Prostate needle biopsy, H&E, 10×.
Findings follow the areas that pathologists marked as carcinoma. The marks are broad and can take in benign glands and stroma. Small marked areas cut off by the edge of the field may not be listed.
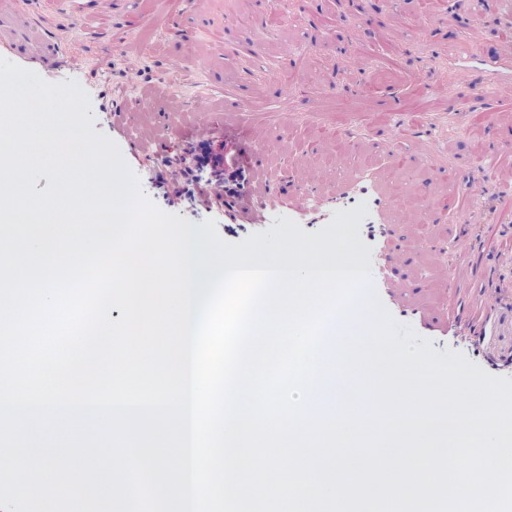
Benign prostatic tissue; no carcinoma.